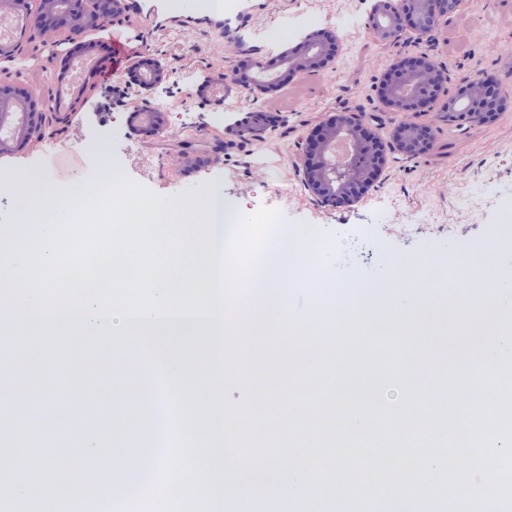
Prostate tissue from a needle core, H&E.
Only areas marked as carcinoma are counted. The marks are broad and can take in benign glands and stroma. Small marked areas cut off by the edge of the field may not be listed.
Prostatic adenocarcinoma, Gleason pattern 3 in about 80% of the tissue.